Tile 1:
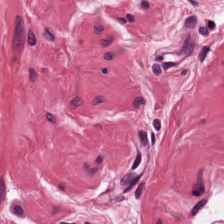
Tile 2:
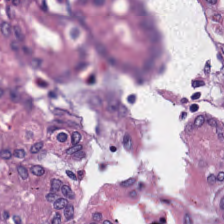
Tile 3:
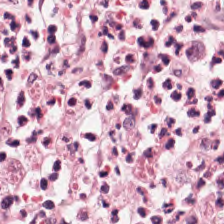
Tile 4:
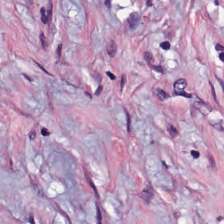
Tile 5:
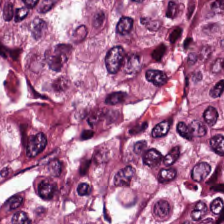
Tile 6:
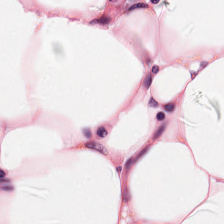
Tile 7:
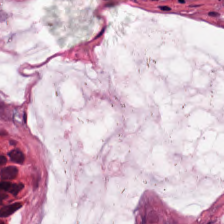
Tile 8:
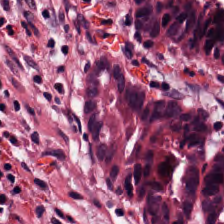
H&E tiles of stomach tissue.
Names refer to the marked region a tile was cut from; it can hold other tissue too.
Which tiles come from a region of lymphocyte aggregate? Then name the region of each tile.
None of them.
Tile 1: muscle.
Tile 2: tumor epithelium.
Tile 3: debris.
Tile 4: stroma.
Tile 5: tumor epithelium.
Tile 6: adipose tissue.
Tile 7: mucus.
Tile 8: tumor epithelium.